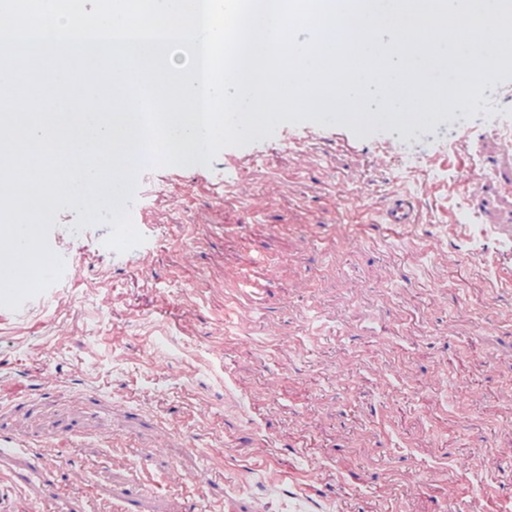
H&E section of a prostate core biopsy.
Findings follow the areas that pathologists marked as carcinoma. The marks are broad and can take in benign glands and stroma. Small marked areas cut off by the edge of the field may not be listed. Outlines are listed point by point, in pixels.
Benign prostatic tissue; no carcinoma.